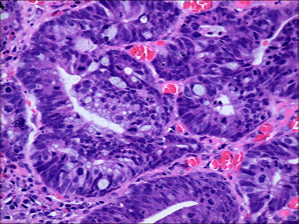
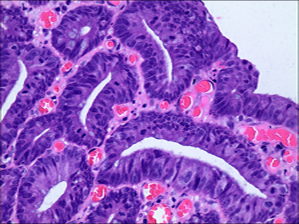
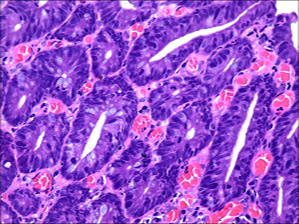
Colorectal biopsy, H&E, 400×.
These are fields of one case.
Impression: high-grade dysplasia (intraepithelial neoplasia).